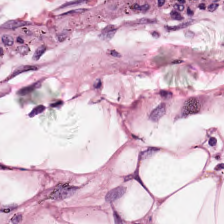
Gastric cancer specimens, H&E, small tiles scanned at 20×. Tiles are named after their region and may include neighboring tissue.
Tissue class: adipose tissue.
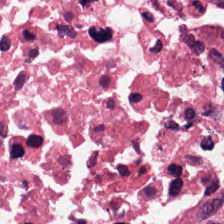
Tissue class: debris.
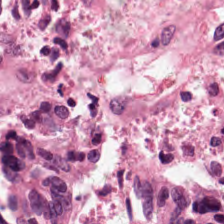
Tissue class: debris.
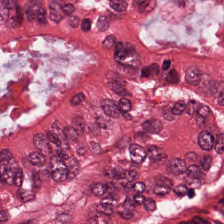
Tissue class: tumor epithelium.